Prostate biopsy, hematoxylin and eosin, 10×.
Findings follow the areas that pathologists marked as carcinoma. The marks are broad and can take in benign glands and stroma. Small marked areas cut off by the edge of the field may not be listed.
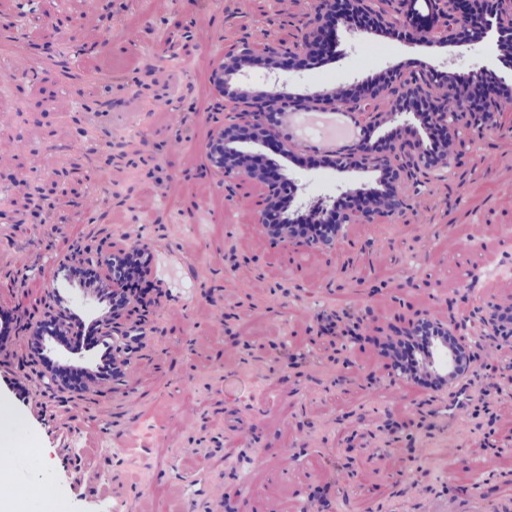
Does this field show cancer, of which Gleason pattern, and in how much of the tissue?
No carcinoma. Benign prostate.